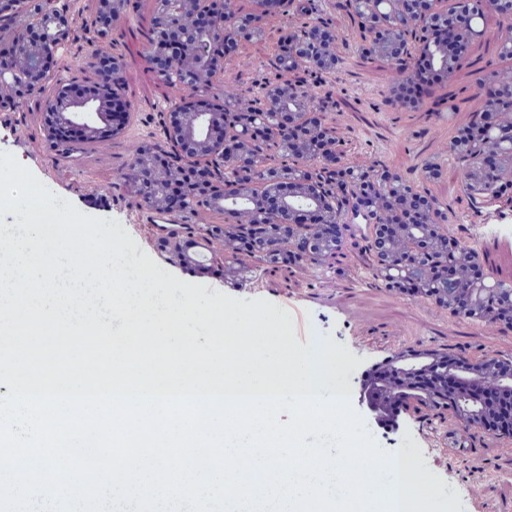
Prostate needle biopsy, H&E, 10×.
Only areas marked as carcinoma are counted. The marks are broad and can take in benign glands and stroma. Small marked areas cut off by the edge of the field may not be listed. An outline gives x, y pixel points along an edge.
Adenocarcinoma of the prostate, Gleason pattern 4 in about 55% and pattern 3 in about 10% of the tissue.
Cribriform glands are present.
Pattern 4:
0,0 0,98 7,112 35,81 73,55 109,58 168,90 201,90 222,81 240,51 234,0
255,0 258,124 335,177 369,268 511,351 511,0
364,372 366,397 387,411 473,419 484,424 476,428 511,439 510,357 478,358 451,345 419,342 386,350
Pattern 3:
39,112 40,131 48,139 61,144 123,148 153,142 169,144 167,153 171,167 197,193 203,205 227,212 240,221 265,217 299,230 330,231 338,219 336,198 319,183 283,182 263,188 222,187 210,179 206,162 213,150 226,144 234,120 231,109 215,95 184,96 172,107 167,123 168,134 162,139 140,130 133,123 133,110 127,93 99,76 80,75 64,80 46,96